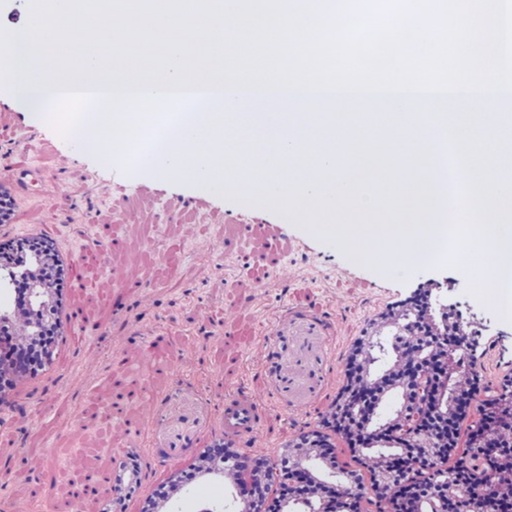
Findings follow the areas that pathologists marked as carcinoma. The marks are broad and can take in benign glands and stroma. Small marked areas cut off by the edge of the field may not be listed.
H&E section of a prostate core biopsy.
Prostatic adenocarcinoma, Gleason pattern 4 in about 35% of the tissue.
Cribriform glands are present.